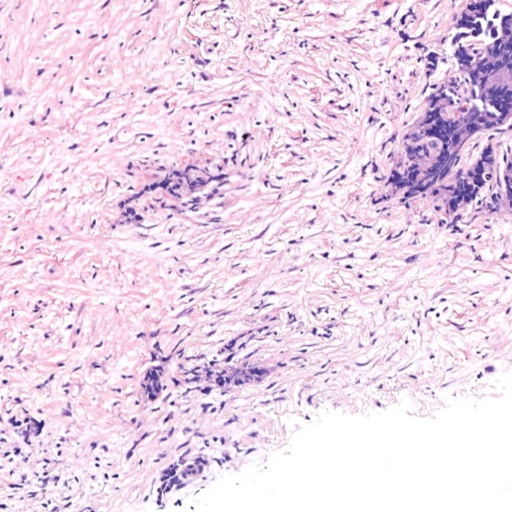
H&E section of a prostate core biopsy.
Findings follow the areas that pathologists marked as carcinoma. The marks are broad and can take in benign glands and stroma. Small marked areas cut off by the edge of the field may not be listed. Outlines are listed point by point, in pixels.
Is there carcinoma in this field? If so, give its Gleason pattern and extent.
Yes: adenocarcinoma of the prostate, Gleason pattern 5.
Pattern 5 in about 10% of the tissue.
Pattern 5:
496,0 469,3 458,16 463,28 446,34 422,56 422,110 407,123 405,160 395,162 384,177 388,189 402,194 402,205 427,199 450,228 459,225 482,187 498,191 511,216 511,157 503,164 502,192 492,139 470,160 459,187 451,184 459,148 511,119 511,14 492,30 488,28 486,16